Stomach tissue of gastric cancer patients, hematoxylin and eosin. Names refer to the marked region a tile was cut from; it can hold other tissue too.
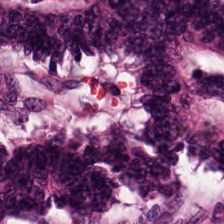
Region of tumor epithelium.
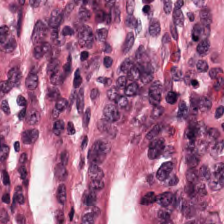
Region of tumor epithelium.
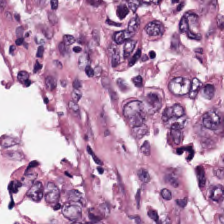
Region of tumor epithelium.
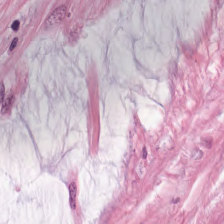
Region of mucus.
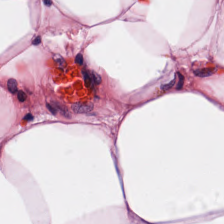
Region of adipose tissue.
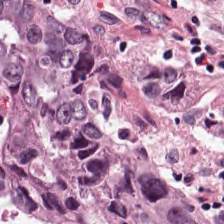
Region of tumor epithelium.